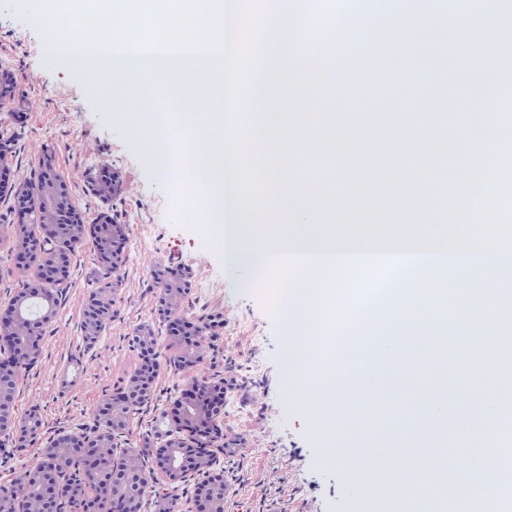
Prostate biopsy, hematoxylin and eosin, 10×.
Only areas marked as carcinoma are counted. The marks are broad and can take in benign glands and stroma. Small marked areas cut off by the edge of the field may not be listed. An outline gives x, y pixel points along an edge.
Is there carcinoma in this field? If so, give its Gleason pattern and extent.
Yes: adenocarcinoma, Gleason pattern 4.
Pattern 4 in about 85% of the tissue.
No cribriform glands.
Pattern 4:
(0, 71) (0, 511) (303, 511) (220, 291) (58, 155)